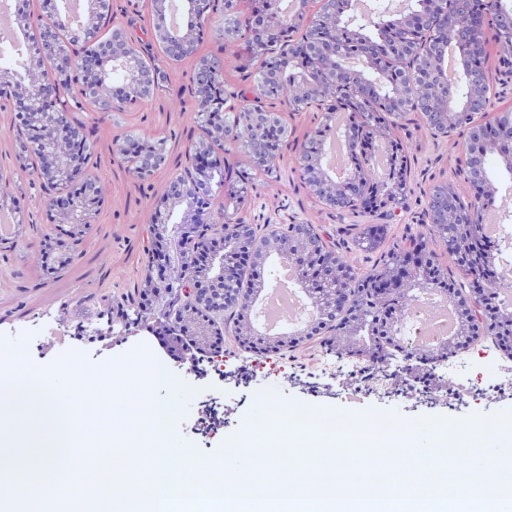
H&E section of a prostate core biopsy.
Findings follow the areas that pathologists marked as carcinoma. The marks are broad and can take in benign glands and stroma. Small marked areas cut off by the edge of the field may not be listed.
Diagnosis: prostatic adenocarcinoma
Gleason pattern 3: nearly all of the tissue